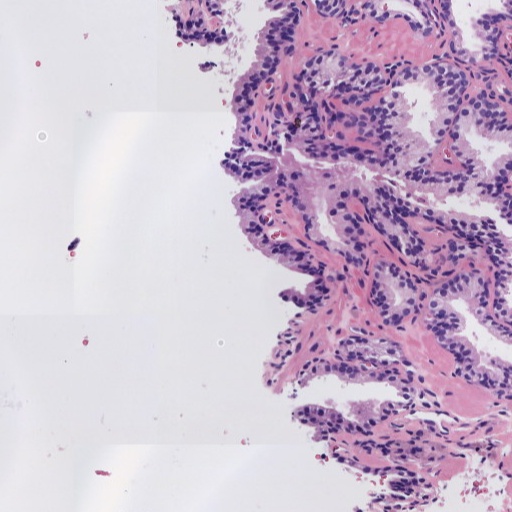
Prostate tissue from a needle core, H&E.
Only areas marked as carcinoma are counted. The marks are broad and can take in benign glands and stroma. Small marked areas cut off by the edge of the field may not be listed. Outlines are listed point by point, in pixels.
Benign prostatic tissue; no carcinoma.